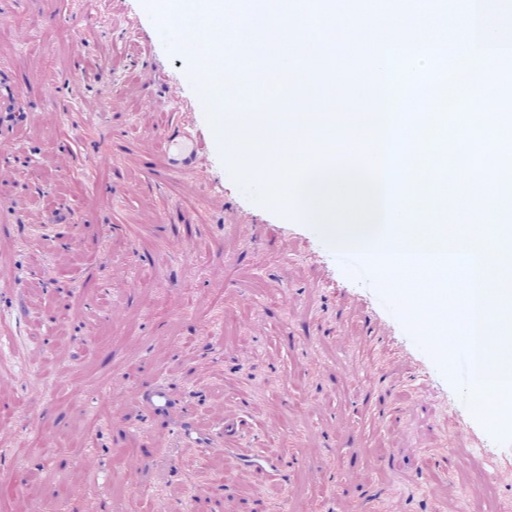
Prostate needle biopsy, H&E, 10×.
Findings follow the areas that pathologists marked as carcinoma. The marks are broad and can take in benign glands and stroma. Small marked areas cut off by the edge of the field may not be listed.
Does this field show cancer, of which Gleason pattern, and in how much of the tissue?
Benign prostatic tissue; no carcinoma.